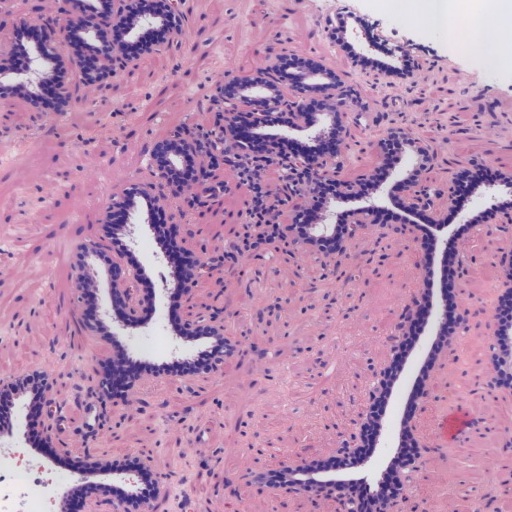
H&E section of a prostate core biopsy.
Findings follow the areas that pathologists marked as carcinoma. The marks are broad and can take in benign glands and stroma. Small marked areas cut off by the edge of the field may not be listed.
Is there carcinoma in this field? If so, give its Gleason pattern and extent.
No carcinoma. Benign prostate.